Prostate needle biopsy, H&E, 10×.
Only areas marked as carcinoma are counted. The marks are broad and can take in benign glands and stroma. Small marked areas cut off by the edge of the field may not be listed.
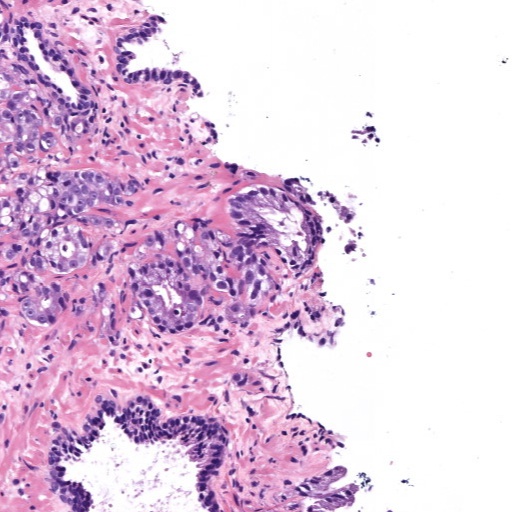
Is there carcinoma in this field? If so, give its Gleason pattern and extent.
Yes: adenocarcinoma of the prostate, Gleason pattern 4.
Pattern 4 in about 15% of the tissue.